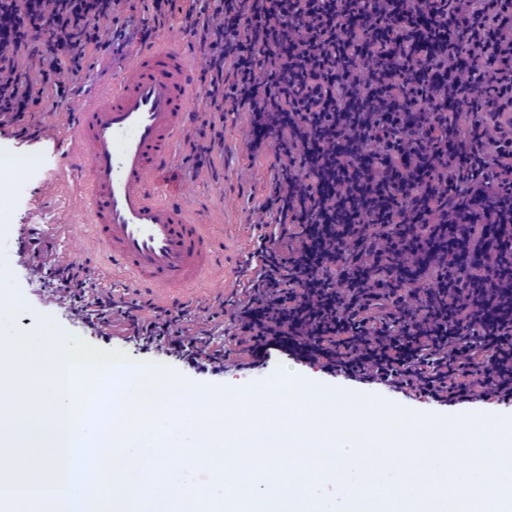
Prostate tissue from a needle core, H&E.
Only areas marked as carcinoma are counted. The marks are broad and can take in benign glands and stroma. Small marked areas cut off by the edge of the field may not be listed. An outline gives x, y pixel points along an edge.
Prostatic adenocarcinoma, Gleason pattern 5 in about 70% of the tissue.
Pattern 5:
0,134 91,49 152,46 194,0 0,0
24,277 93,341 198,377 285,358 422,405 511,406 511,125 456,118 511,56 511,0 221,0 202,57 267,153 234,287 139,293 70,256